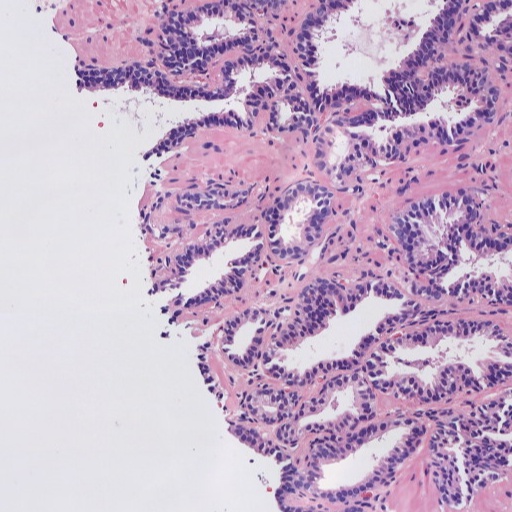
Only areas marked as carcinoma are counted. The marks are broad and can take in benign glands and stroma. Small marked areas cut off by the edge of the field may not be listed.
Prostate needle biopsy, H&E, 10×.
No carcinoma. Benign prostate.